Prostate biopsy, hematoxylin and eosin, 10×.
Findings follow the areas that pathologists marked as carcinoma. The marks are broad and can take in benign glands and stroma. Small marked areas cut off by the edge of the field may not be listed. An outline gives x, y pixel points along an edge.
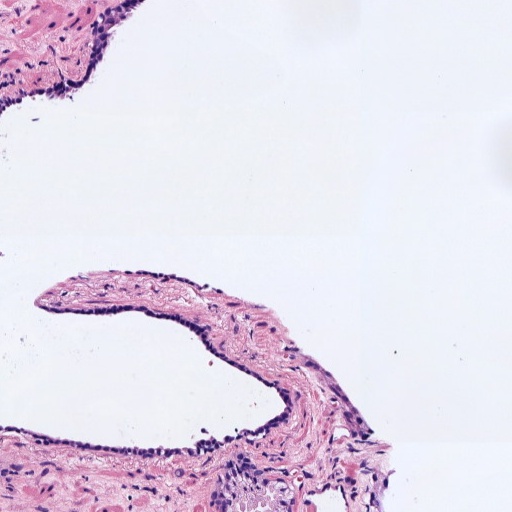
No carcinoma. Benign prostate.